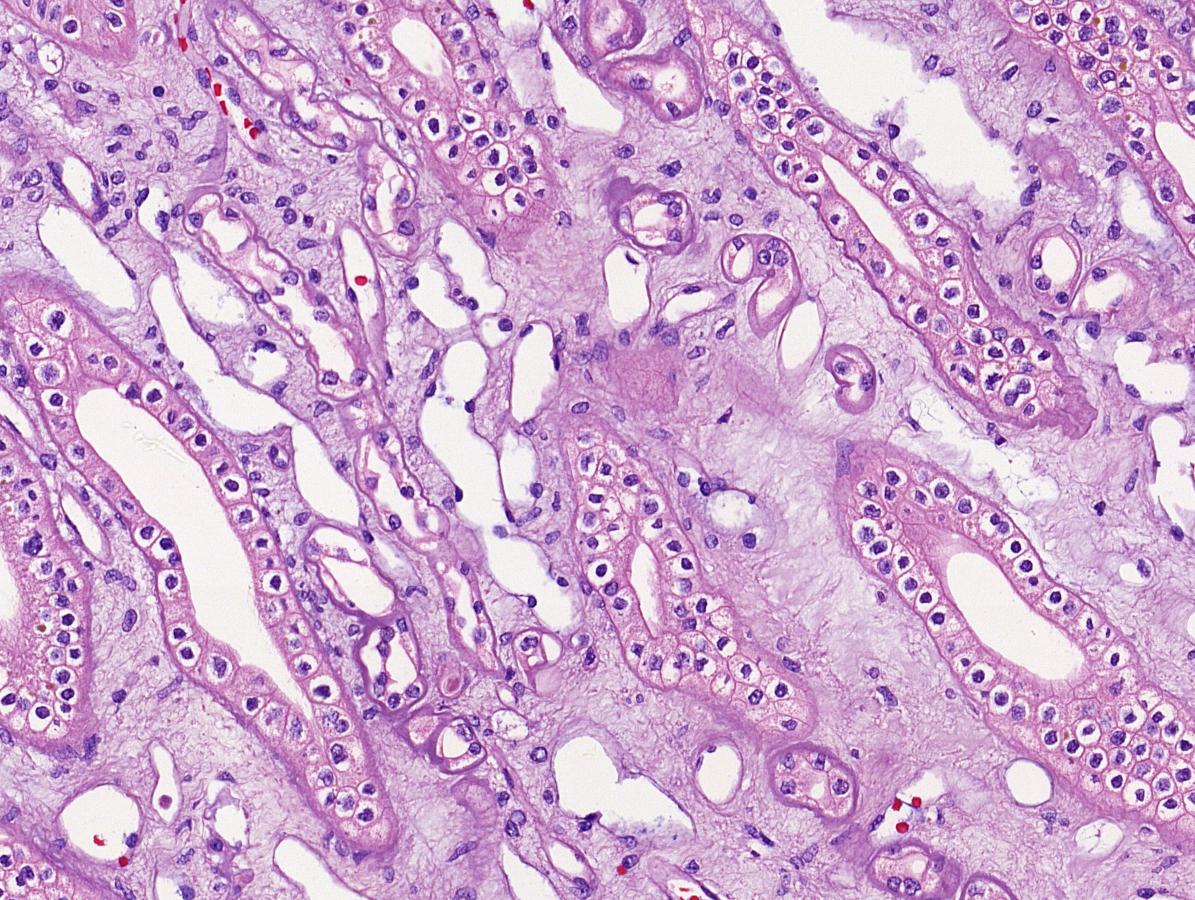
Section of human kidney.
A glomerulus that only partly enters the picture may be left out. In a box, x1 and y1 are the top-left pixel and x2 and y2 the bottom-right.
This field holds no glomerulus.